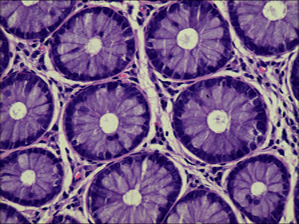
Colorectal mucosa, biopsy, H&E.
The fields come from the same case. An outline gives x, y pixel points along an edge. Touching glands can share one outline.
Crypts in the picture above:
(0, 24) (19, 37) (35, 38) (52, 31) (70, 12) (75, 0) (0, 0)
(0, 31) (0, 74) (1, 74) (7, 65) (8, 55) (7, 54) (7, 41)
(38, 76) (19, 73) (0, 82) (0, 148) (27, 145) (48, 125) (51, 96)
(1, 159) (0, 195) (19, 204) (38, 206) (56, 192) (62, 171) (57, 158) (49, 151) (30, 148)
(0, 204) (0, 223) (29, 223) (14, 208) (5, 204)
(124, 17) (107, 7) (87, 8) (73, 15) (52, 43) (57, 67) (77, 79) (100, 79) (120, 71) (134, 51) (132, 31)
(130, 84) (91, 85) (67, 105) (67, 135) (84, 157) (113, 158) (141, 140) (148, 123) (147, 103)
(178, 171) (157, 153) (125, 157) (96, 176) (88, 194) (95, 223) (160, 223) (179, 192)
(206, 0) (182, 0) (164, 8) (150, 21) (146, 52) (152, 63) (168, 76) (193, 78) (215, 71) (226, 62) (230, 51) (227, 28) (217, 10)
(163, 222) (236, 223) (235, 217) (227, 203) (215, 194) (207, 193) (203, 190) (191, 191) (182, 197) (174, 205)
(233, 78) (198, 81) (175, 103) (174, 124) (181, 142) (209, 163) (246, 154) (265, 131) (266, 114) (254, 90)
(249, 158) (229, 174) (230, 197) (254, 223) (278, 223) (288, 191) (284, 165) (271, 155)
(228, 0) (231, 23) (245, 45) (257, 54) (277, 53) (298, 44) (298, 0)
(297, 56) (294, 60) (291, 70) (291, 84) (294, 95) (298, 99) (298, 56)
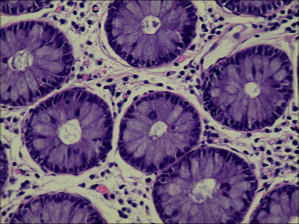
Crypts in the picture above:
(0, 12) (34, 12) (51, 0) (0, 0)
(56, 28) (29, 21) (0, 29) (0, 103) (24, 105) (35, 96) (47, 94) (66, 77) (73, 60) (71, 48)
(11, 223) (101, 223) (95, 209) (68, 194) (38, 198) (21, 208)
(97, 96) (67, 90) (38, 105) (26, 131) (32, 158) (54, 172) (78, 172) (97, 163) (110, 148) (108, 106)
(108, 11) (109, 43) (132, 64) (168, 62) (193, 37) (194, 13) (188, 0) (114, 0)
(178, 96) (150, 94) (128, 109) (120, 130) (119, 153) (124, 159) (154, 172) (196, 143) (200, 131) (197, 114)
(246, 162) (215, 147) (186, 154) (154, 183) (154, 204) (163, 223) (238, 223) (256, 188)
(282, 51) (261, 45) (227, 59) (210, 75) (203, 93) (212, 116) (240, 130) (271, 124) (292, 92) (291, 65)
(218, 0) (222, 5) (235, 12) (248, 13) (254, 15) (264, 14) (268, 9) (275, 8) (282, 4) (287, 4) (290, 0)
(298, 187) (284, 185) (272, 191) (255, 210) (250, 223) (298, 223)
Findings: bland colorectal crypts without dysplasia.